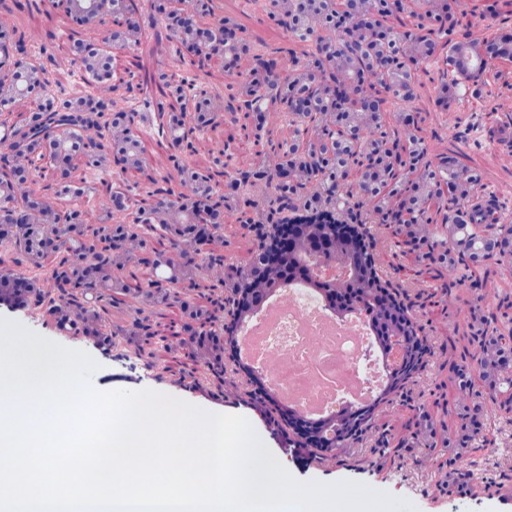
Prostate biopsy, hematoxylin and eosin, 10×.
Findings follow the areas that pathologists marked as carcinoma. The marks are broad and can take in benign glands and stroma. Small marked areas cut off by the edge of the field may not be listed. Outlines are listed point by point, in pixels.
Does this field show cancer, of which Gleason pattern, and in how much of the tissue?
Yes: adenocarcinoma, Gleason pattern 4.
Pattern 4 in nearly all of the tissue.
Pattern 4:
(0, 0) (0, 269) (424, 508) (511, 507) (511, 0)